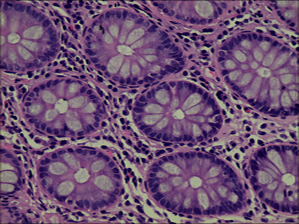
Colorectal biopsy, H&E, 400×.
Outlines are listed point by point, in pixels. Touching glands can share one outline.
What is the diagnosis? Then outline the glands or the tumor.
Benign colorectal glands without dysplasia.
Crypts:
0,0 0,67 21,75 49,65 59,52 59,34 53,22 28,0
0,140 0,194 8,194 19,188 24,178 24,168 13,148
24,100 30,121 39,130 59,137 94,132 104,112 94,89 72,77 39,84
37,157 38,183 48,196 69,209 99,208 112,202 123,187 115,158 103,149 57,145
88,25 84,47 89,65 105,79 137,85 182,68 180,44 135,8 105,8
134,98 132,116 140,133 159,141 206,141 223,119 212,94 188,81 161,83
148,171 153,196 170,211 223,214 240,206 243,181 214,154 165,152
151,0 152,4 168,14 195,23 232,19 239,13 242,0
228,37 219,60 233,90 252,107 272,116 298,114 298,51 268,32 244,31
259,149 250,160 254,189 275,209 298,213 298,149 275,145